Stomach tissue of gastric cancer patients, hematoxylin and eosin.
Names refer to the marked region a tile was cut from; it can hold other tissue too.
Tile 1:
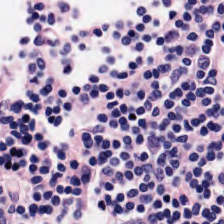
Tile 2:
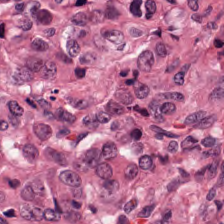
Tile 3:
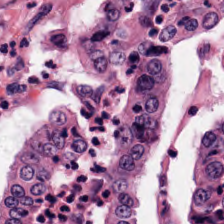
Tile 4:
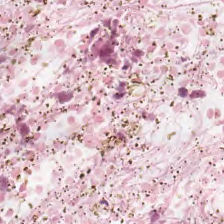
Tile 1: lymphocyte aggregate.
Tile 2: tumor epithelium.
Tile 3: tumor epithelium.
Tile 4: debris.